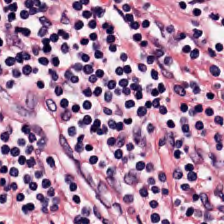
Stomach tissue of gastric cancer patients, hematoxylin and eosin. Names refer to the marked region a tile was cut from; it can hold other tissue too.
Tissue class: lymphocyte aggregate.
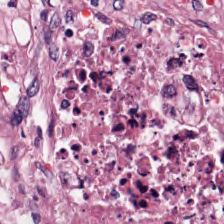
Tissue class: debris.
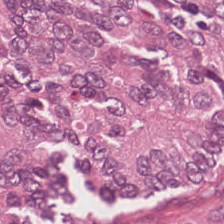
Tissue class: tumor epithelium.
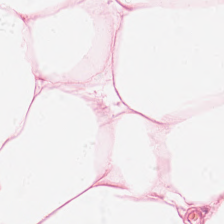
Tissue class: adipose tissue.
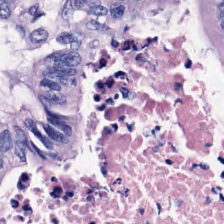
Tissue class: debris.
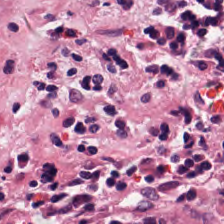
Tissue class: stroma.
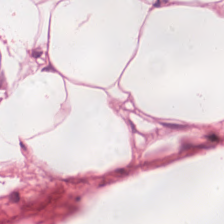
Tissue class: adipose tissue.
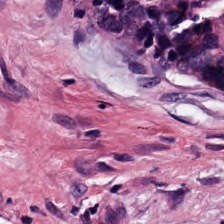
Tissue class: stroma.